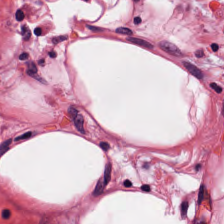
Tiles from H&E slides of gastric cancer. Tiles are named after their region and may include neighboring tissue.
Region of adipose tissue.
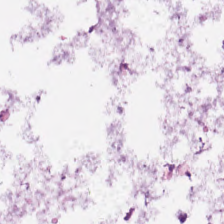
Region of mucus.
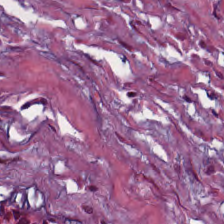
Region of stroma.
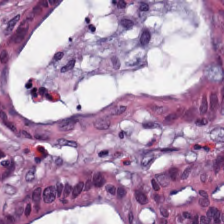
Region of tumor epithelium.
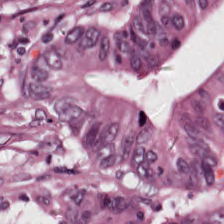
Region of tumor epithelium.
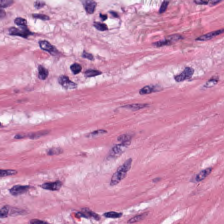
Region of muscle.